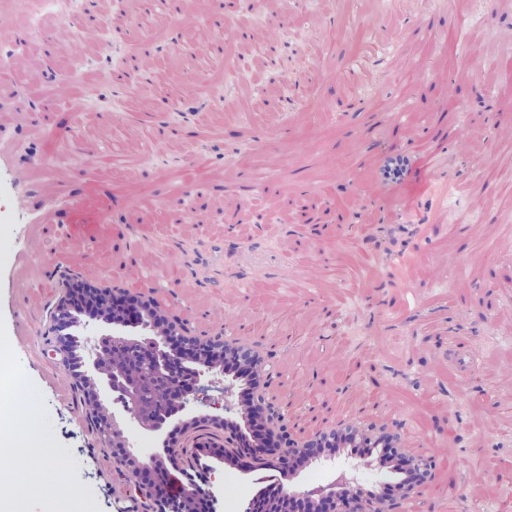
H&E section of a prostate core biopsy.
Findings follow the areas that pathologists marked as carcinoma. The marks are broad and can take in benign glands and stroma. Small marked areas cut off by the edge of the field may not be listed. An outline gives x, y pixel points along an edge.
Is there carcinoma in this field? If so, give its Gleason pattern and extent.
Benign prostatic tissue; no carcinoma.